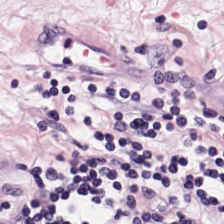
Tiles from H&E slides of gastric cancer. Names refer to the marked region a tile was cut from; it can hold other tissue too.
Lymphocyte aggregate.
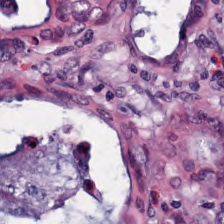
Tumor epithelium.
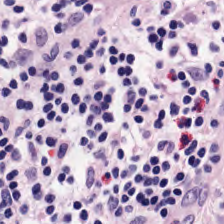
Lymphocyte aggregate.
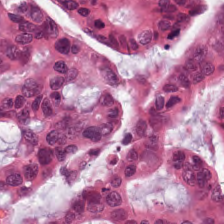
Tumor epithelium.